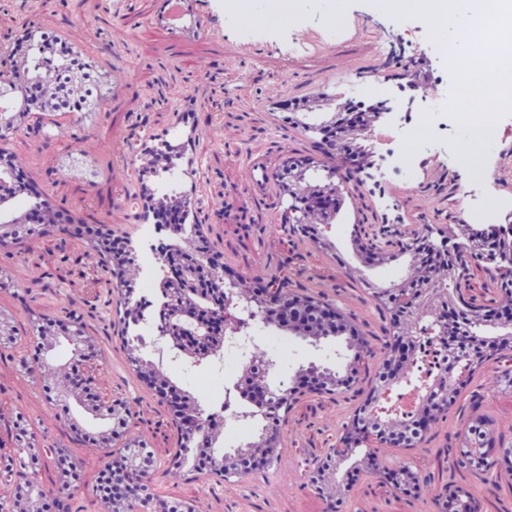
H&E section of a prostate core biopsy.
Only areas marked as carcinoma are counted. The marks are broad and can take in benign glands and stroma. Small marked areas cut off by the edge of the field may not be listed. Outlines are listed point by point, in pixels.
Diagnosis: adenocarcinoma
Gleason pattern 4: about 60% of the tissue
Gleason pattern 3: under 5% of the tissue
Cribriform pattern: absent.
Pattern 4:
(0, 77) (0, 246) (64, 236) (94, 255) (112, 293) (100, 326) (38, 319) (41, 348) (17, 378) (69, 444) (113, 454) (88, 470) (63, 445) (38, 448) (30, 415) (11, 409) (20, 492) (11, 511) (77, 511) (88, 494) (105, 511) (511, 511) (511, 321) (457, 301) (440, 248) (381, 222) (341, 166) (295, 155) (272, 168) (269, 188) (293, 208) (299, 245) (379, 305) (399, 302) (394, 347) (375, 370) (301, 276) (273, 265) (243, 273) (221, 256) (199, 189) (199, 106) (147, 138) (134, 221) (110, 233) (75, 207) (110, 179) (94, 150) (68, 152) (42, 181) (24, 179) (25, 155) (56, 149) (68, 121) (103, 110) (93, 51) (48, 31) (20, 70)
Pattern 3:
(37, 0) (0, 0) (0, 49)